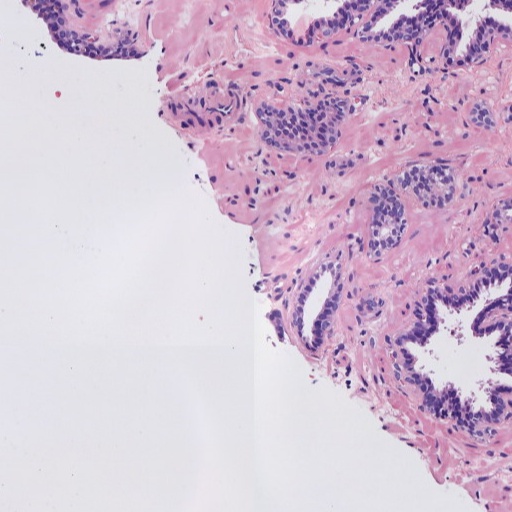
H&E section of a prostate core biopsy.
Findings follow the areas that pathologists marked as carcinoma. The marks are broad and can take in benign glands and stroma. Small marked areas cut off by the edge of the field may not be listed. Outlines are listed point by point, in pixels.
No carcinoma. Benign prostate.